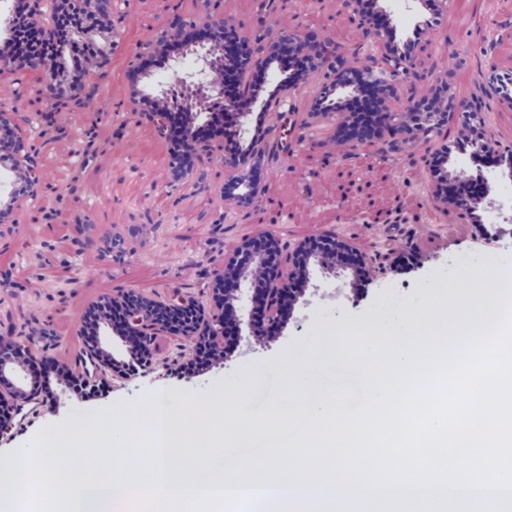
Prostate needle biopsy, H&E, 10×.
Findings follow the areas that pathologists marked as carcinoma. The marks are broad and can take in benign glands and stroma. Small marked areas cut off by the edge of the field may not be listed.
No carcinoma. Benign prostate.